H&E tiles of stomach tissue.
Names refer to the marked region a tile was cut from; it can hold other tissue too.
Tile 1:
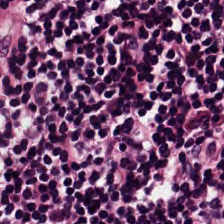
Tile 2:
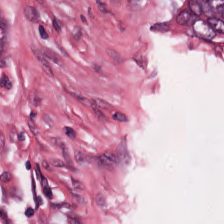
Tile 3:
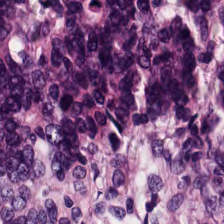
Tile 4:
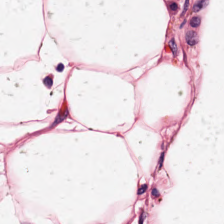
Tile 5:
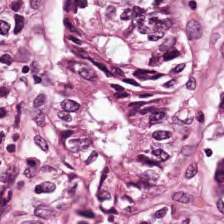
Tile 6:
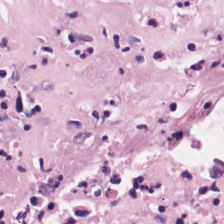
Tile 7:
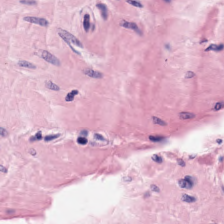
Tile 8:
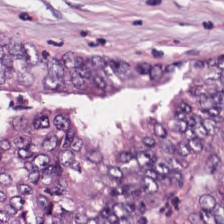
Tile 1: lymphocyte aggregate.
Tile 2: stroma.
Tile 3: tumor epithelium.
Tile 4: adipose tissue.
Tile 5: tumor epithelium.
Tile 6: debris.
Tile 7: muscle.
Tile 8: tumor epithelium.